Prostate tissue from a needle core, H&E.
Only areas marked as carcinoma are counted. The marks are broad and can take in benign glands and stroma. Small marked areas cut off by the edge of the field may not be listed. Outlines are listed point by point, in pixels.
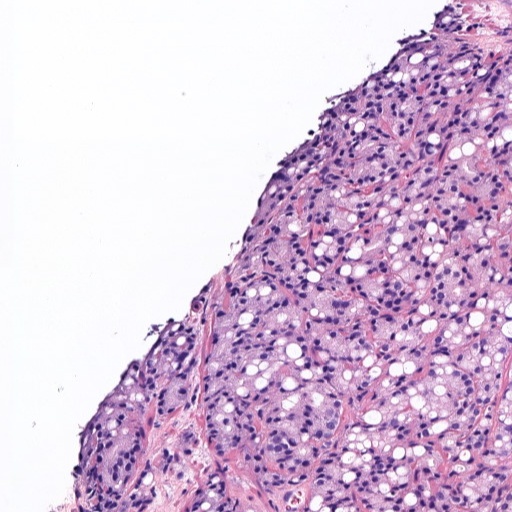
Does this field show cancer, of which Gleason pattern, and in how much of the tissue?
Yes: adenocarcinoma, Gleason pattern 4.
Pattern 4 in nearly all of the tissue.
Pattern 4:
(511, 0) (463, 1) (287, 176) (105, 402) (82, 511) (511, 511)